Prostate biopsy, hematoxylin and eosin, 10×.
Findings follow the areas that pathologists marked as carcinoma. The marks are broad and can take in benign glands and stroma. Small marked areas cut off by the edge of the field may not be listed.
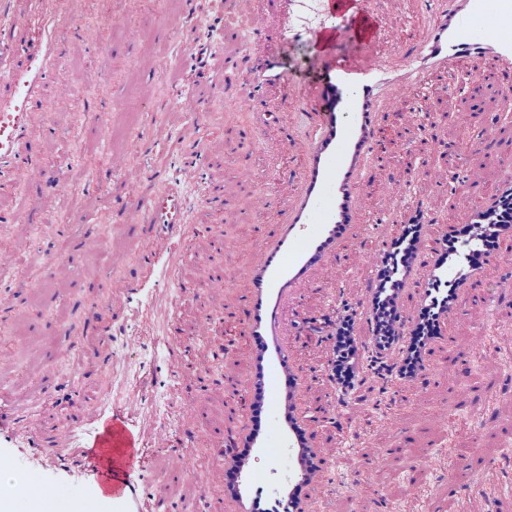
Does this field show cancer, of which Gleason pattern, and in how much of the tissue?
Benign prostatic tissue; no carcinoma.